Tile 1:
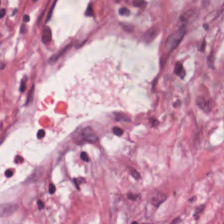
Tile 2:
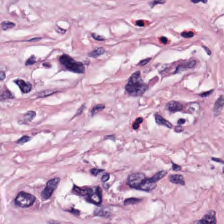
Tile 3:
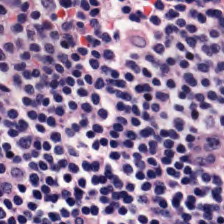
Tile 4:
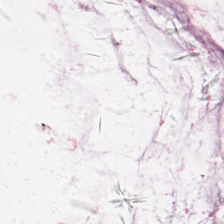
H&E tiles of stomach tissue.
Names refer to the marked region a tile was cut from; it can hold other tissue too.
Tile 1: stroma.
Tile 2: stroma.
Tile 3: lymphocyte aggregate.
Tile 4: mucin.